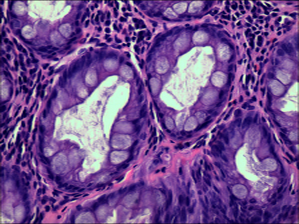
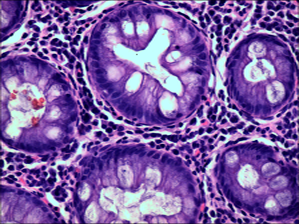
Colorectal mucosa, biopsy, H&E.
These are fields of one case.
Impression: serrated adenoma.